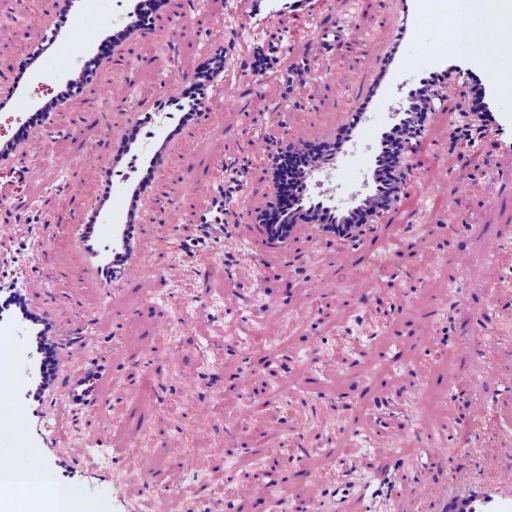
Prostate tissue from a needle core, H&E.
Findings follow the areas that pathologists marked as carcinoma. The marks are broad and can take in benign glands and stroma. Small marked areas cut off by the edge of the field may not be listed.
No carcinoma. Benign prostate.